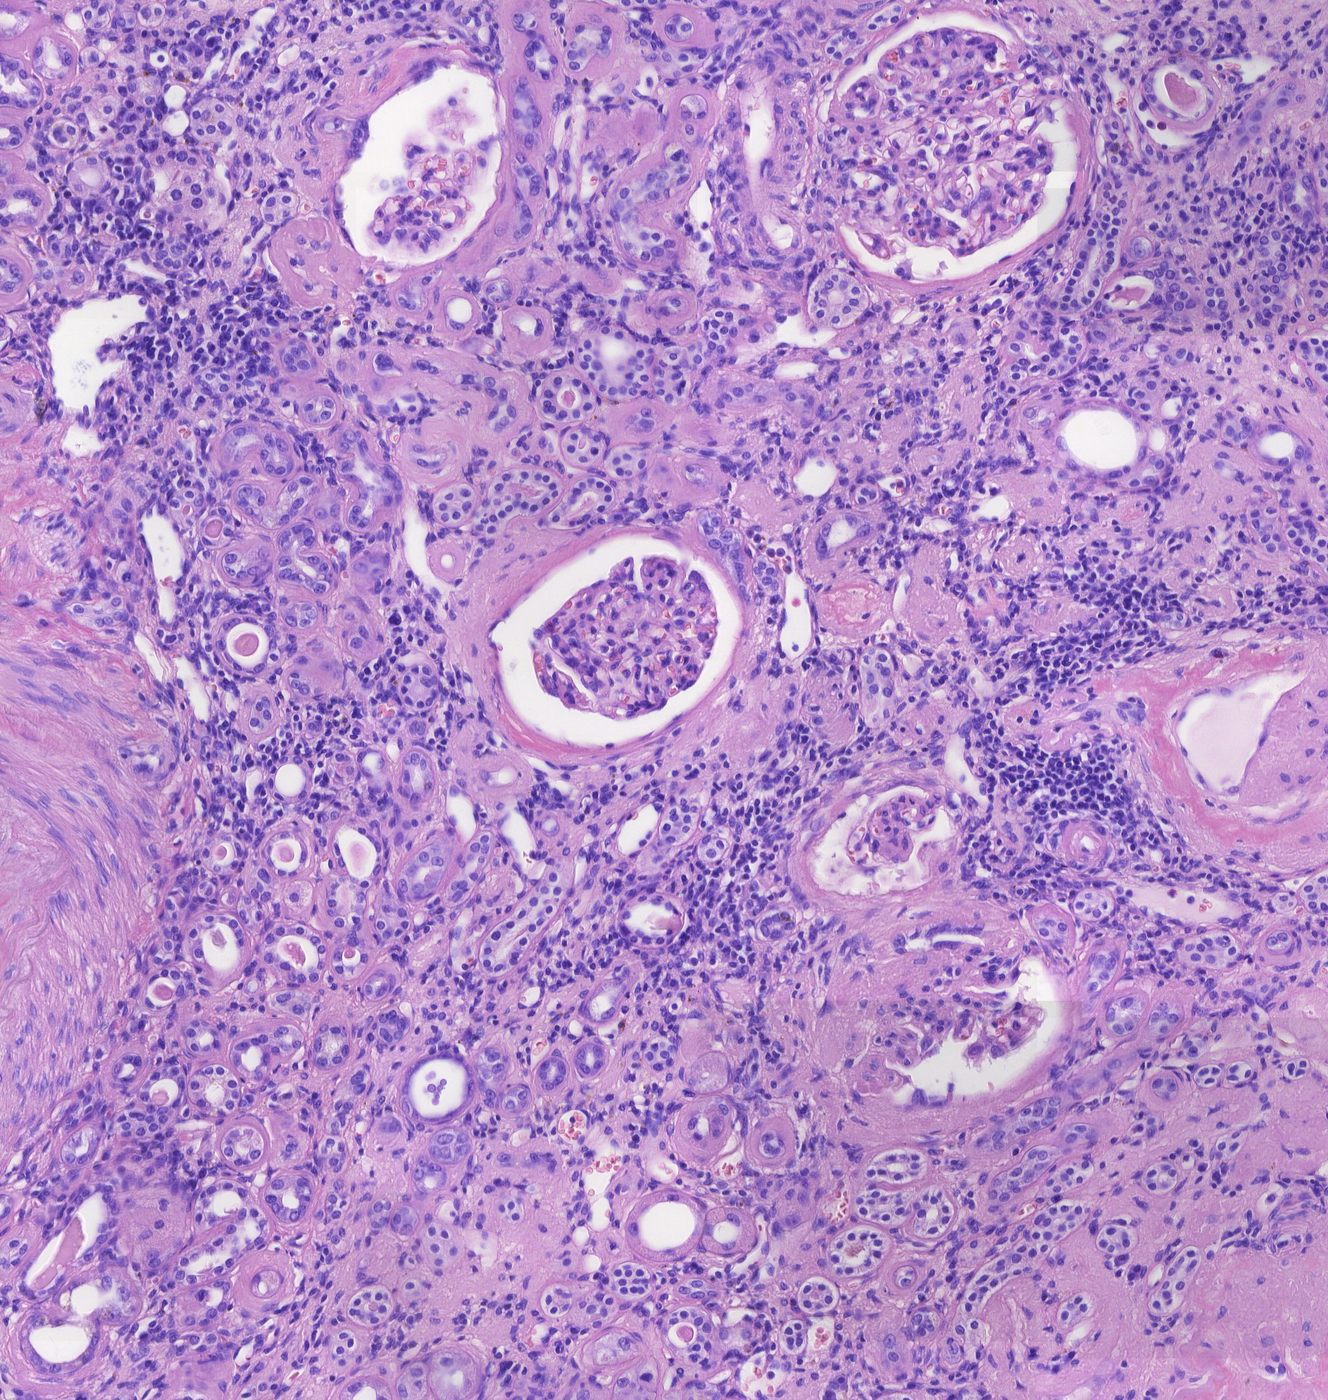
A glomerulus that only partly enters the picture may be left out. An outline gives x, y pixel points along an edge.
Section of human kidney stained with H&E.
Normal glomerulus: 477,44 394,54 327,118 323,205 339,241 362,264 395,279 435,271 477,251 508,177 511,124 504,84
Normal glomerulus: 689,532 625,523 564,539 509,576 474,629 485,688 521,741 578,761 673,738 723,694 745,635 739,572
Normal glomerulus: 946,795 918,779 899,777 856,788 822,805 801,828 787,856 793,883 811,901 865,913 927,888 942,855 961,830
Normal glomerulus: 1027,27 974,8 867,37 827,78 807,188 830,237 872,276 919,288 976,282 1069,220 1095,171 1095,113
Normal glomerulus: 1051,951 960,925 890,928 840,967 811,1022 820,1086 871,1122 935,1125 997,1103 1046,1069 1071,1011
Sclerosed glomerulus: 1107,689 1151,788 1176,823 1250,867 1292,872 1327,862 1327,636 1217,639 (cut by the edge)
6 glomeruli: 5 normal and 1 sclerosed.